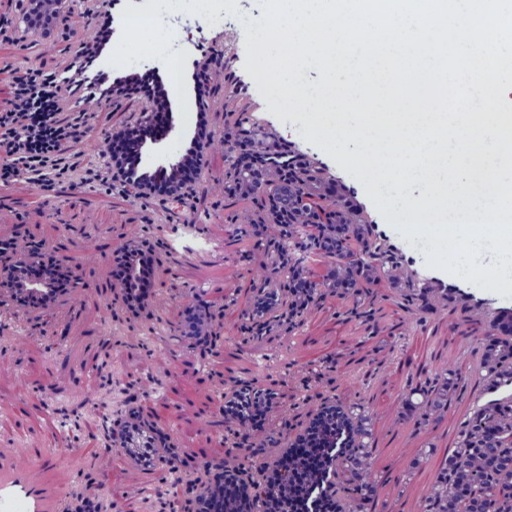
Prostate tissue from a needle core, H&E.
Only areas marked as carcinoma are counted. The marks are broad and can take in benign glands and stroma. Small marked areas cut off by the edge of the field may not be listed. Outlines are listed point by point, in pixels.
Diagnosis: adenocarcinoma of the prostate
Gleason pattern 5: about 5% of the tissue
Pattern 5:
461,368 453,368 423,421 398,447 387,452 381,449 378,426 370,414 370,407 361,406 356,418 361,440 356,483 360,511 404,511 409,493 421,476 435,464 435,453 441,444 441,439 436,438 447,430 459,411 464,387
511,406 468,425 431,511 511,511